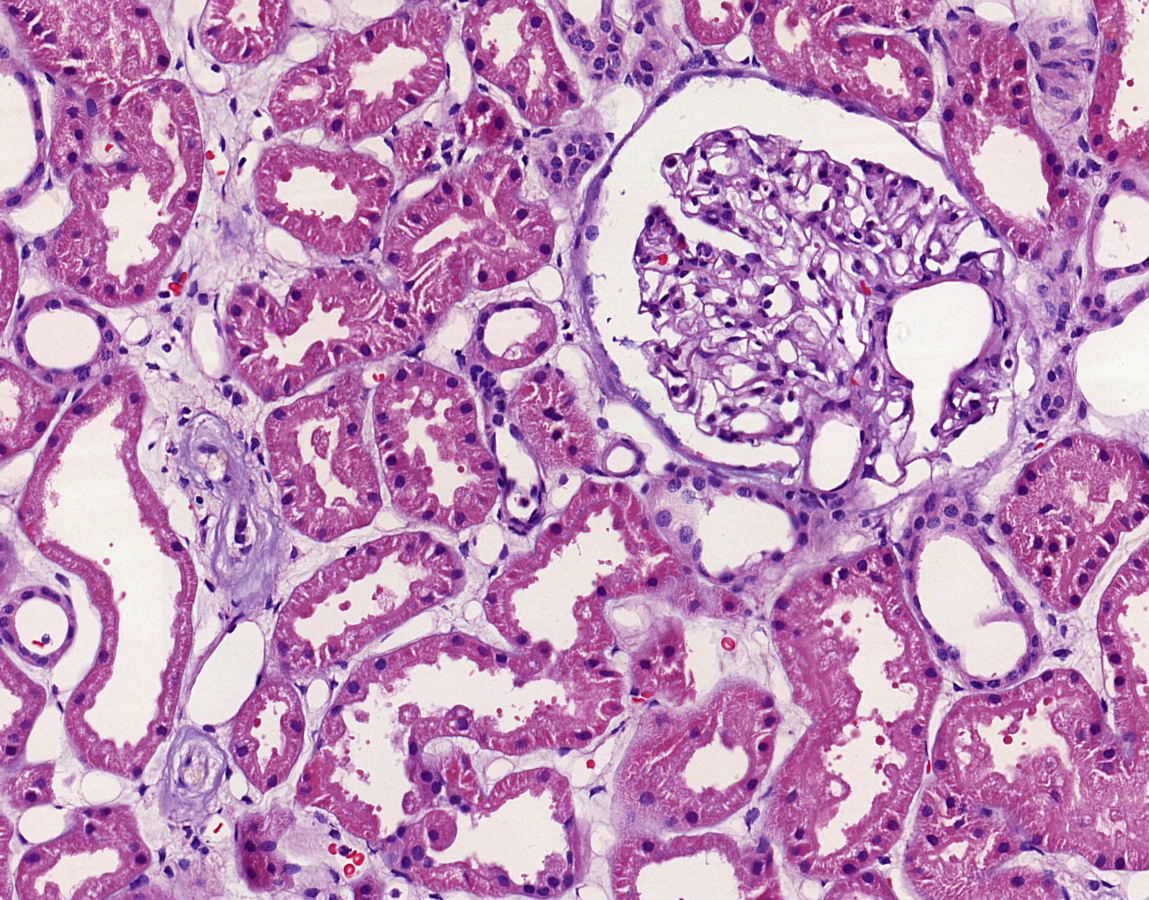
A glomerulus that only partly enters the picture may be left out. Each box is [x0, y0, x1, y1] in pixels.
Renal histology.
One non-sclerosed glomerulus.
Non-sclerosed:
- [547, 60, 1067, 562]